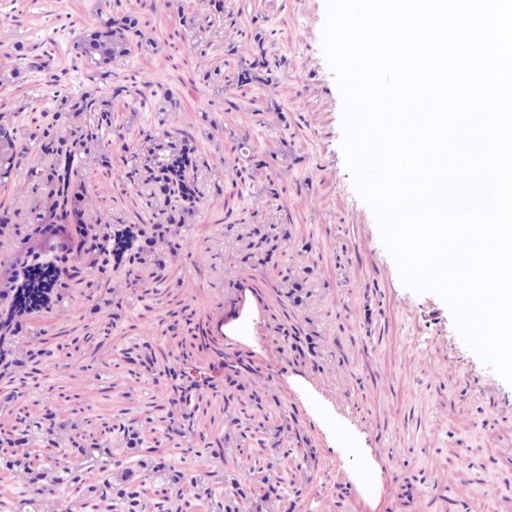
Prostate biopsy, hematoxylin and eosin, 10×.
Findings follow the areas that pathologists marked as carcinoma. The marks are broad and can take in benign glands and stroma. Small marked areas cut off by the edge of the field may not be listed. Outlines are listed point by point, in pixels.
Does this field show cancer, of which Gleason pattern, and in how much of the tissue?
Yes: adenocarcinoma, Gleason pattern 5.
Pattern 5 in about 45% of the tissue.
Pattern 5:
(0, 498) (0, 511) (309, 511) (289, 466) (226, 438) (96, 442)
(0, 284) (48, 249) (144, 280) (277, 150) (316, 77) (314, 0) (0, 0)